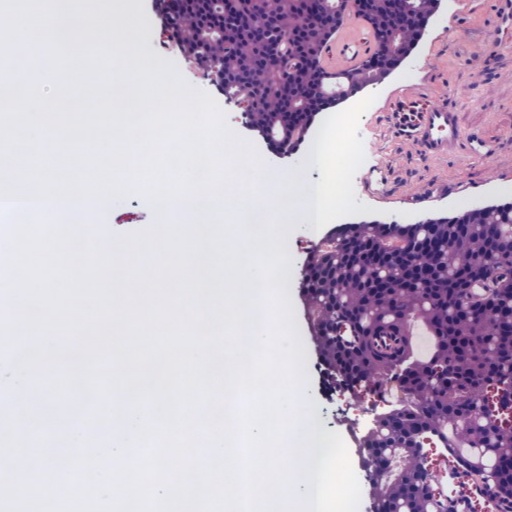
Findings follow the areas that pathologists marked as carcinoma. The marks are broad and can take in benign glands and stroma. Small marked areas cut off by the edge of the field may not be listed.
Prostate needle biopsy, H&E, 10×.
Adenocarcinoma, Gleason pattern 4 in about 75% of the tissue.
Cribriform glands are present.